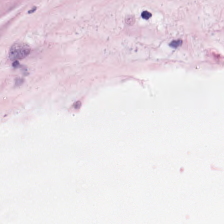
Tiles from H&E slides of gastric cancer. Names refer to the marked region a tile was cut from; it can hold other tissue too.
Region of mucus.
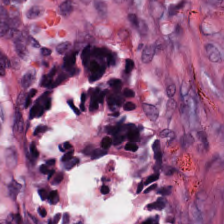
Region of tumor epithelium.
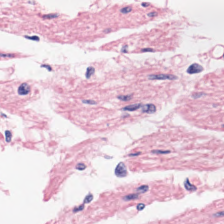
Region of muscle.
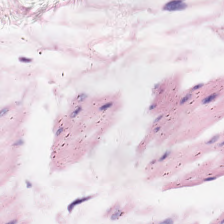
Region of muscle.
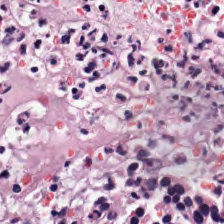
Region of debris.
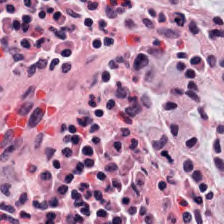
Region of lymphocyte aggregate.